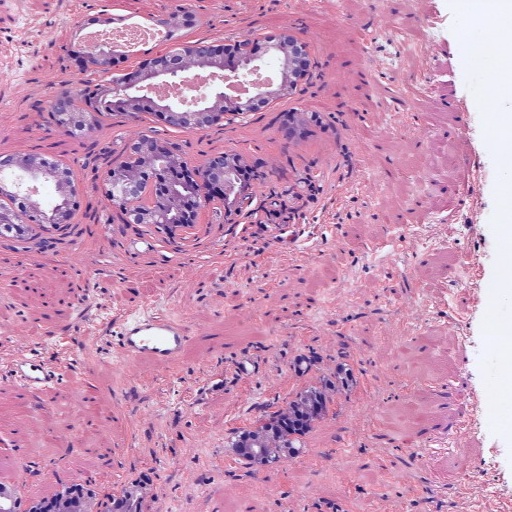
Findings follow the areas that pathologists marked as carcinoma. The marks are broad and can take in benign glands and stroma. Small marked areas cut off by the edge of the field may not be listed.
H&E section of a prostate core biopsy.
Prostatic adenocarcinoma, Gleason pattern 3 in about 30% of the tissue.